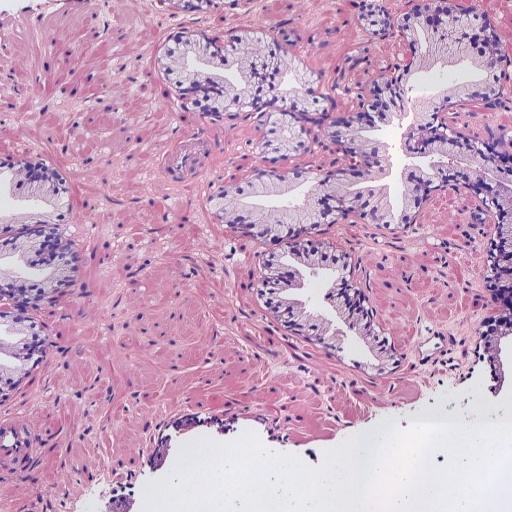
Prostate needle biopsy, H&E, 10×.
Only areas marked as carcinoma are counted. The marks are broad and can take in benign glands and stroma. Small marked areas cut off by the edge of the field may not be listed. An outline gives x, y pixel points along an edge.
No carcinoma. Benign prostate.